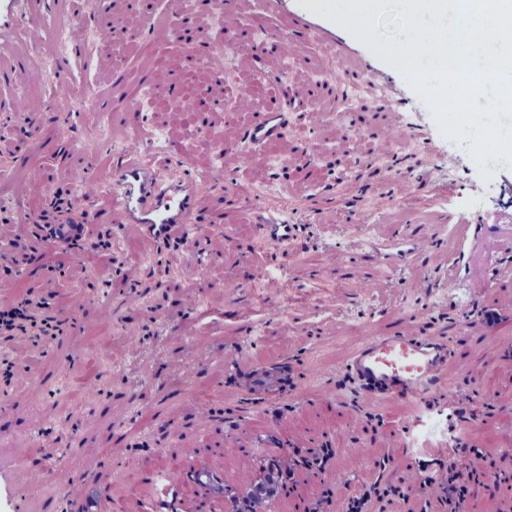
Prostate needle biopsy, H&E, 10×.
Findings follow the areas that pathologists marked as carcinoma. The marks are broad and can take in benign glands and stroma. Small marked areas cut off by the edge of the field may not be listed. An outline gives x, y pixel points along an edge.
Diagnosis: prostatic adenocarcinoma
Gleason pattern 5: under 5% of the tissue
Pattern 5:
(289, 467) (281, 458) (275, 458) (267, 465) (266, 464) (258, 473) (258, 479) (253, 490) (246, 496) (242, 503) (235, 496) (233, 488) (221, 472) (220, 473) (213, 467) (202, 466) (193, 469) (191, 473) (191, 482) (195, 490) (199, 492) (209, 492) (219, 496) (223, 500) (228, 511) (253, 511) (257, 508) (265, 508) (277, 503) (287, 487) (287, 481) (290, 476)